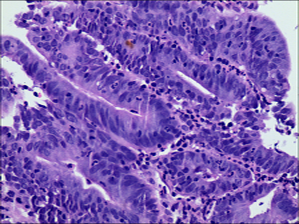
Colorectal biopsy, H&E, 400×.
Impression: colorectal adenocarcinoma.